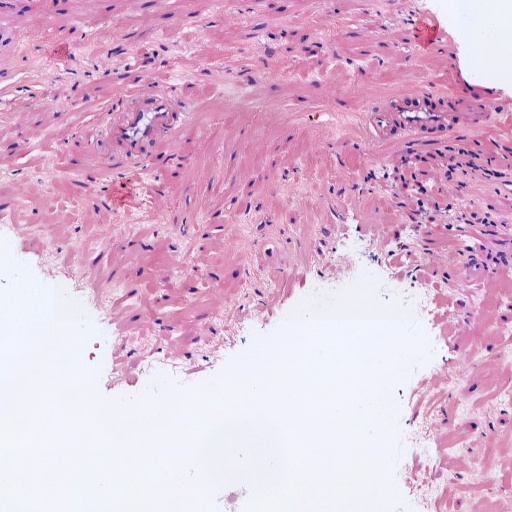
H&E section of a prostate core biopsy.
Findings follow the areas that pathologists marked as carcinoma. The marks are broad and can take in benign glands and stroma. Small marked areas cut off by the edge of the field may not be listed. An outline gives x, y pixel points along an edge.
Benign prostatic tissue; no carcinoma.